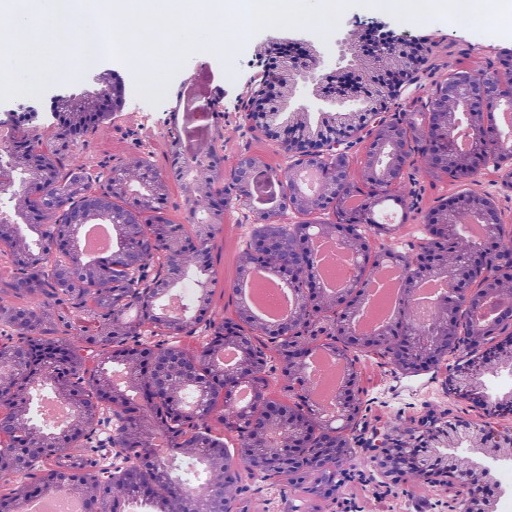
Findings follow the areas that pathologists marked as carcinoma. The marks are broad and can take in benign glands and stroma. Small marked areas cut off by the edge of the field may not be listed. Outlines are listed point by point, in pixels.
H&E section of a prostate core biopsy.
Adenocarcinoma, Gleason pattern 3 in nearly all of the tissue.
Pattern 3:
511,57 283,57 192,111 102,104 1,141 0,511 471,494 420,454 437,419 511,410